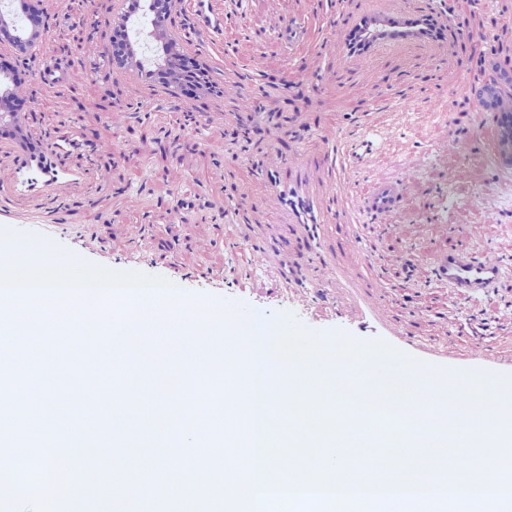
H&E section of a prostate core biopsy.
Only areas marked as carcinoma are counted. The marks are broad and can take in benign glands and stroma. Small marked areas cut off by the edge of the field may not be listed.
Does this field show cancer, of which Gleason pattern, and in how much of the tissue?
No carcinoma. Benign prostate.